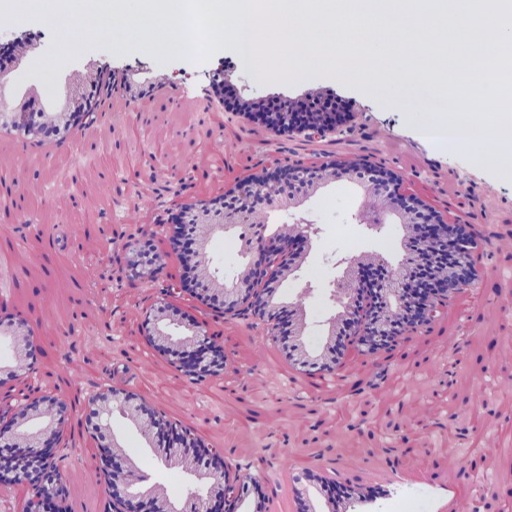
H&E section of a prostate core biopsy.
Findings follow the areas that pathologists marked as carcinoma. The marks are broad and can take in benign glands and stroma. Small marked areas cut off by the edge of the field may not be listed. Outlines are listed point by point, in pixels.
No carcinoma. Benign prostate.